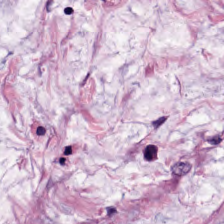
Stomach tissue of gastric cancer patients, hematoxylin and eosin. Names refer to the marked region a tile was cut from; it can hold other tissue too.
Tissue class: mucin.
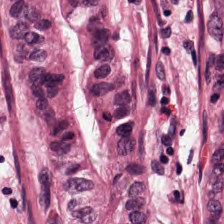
Tissue class: tumor epithelium.